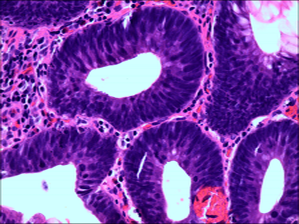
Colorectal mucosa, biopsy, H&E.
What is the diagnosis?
High-grade dysplasia (intraepithelial neoplasia).